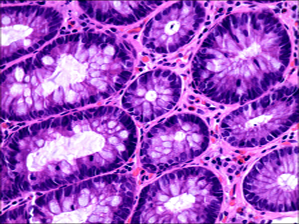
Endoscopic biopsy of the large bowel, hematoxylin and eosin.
The findings are those of low-grade intraepithelial neoplasia.